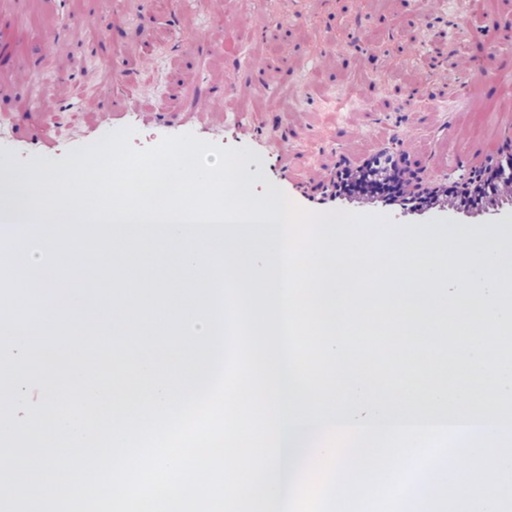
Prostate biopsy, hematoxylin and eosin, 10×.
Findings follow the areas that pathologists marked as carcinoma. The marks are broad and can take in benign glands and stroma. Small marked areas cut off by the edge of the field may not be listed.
No carcinoma. Benign prostate.